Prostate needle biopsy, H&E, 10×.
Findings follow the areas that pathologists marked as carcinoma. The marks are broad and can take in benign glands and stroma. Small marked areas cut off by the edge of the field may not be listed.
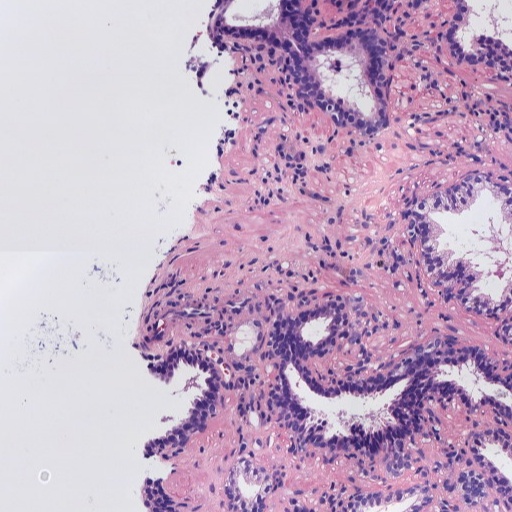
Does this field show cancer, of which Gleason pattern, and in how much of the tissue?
Benign prostatic tissue; no carcinoma.